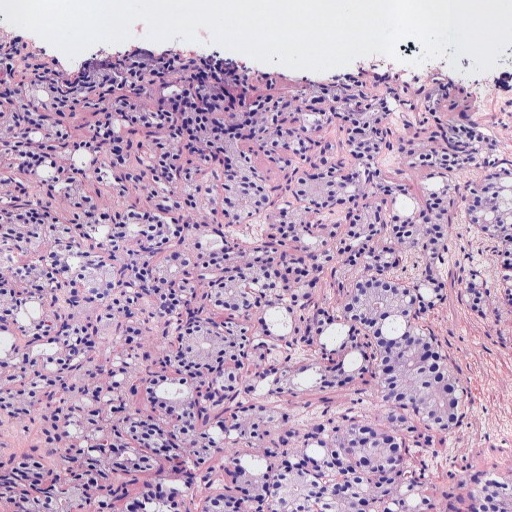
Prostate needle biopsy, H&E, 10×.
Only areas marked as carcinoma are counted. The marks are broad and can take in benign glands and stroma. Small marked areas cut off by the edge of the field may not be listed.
Adenocarcinoma, Gleason pattern 4 in nearly all of the tissue.
Cribriform pattern: absent.